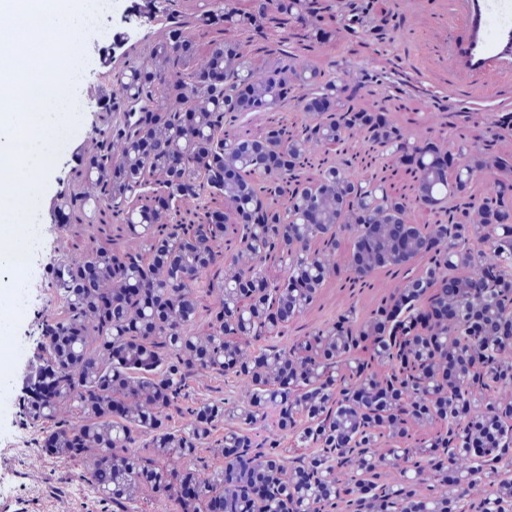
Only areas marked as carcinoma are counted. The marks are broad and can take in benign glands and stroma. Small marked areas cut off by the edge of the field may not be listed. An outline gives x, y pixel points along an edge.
H&E section of a prostate core biopsy.
Adenocarcinoma of the prostate, Gleason pattern 4 in about 75% of the tissue.
No cribriform glands.
Pattern 4:
(125, 78) (53, 178) (8, 423) (49, 480) (109, 511) (511, 511) (511, 370) (433, 325) (322, 348) (451, 196) (445, 150) (247, 45)